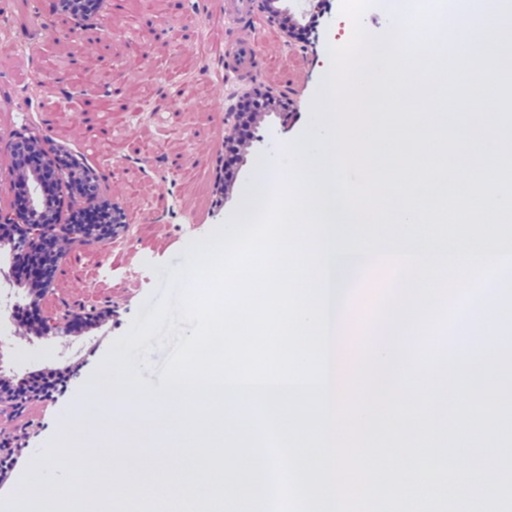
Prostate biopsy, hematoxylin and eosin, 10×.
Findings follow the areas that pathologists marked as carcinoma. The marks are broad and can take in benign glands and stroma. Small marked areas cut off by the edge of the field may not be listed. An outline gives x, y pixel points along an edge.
Benign prostatic tissue; no carcinoma.